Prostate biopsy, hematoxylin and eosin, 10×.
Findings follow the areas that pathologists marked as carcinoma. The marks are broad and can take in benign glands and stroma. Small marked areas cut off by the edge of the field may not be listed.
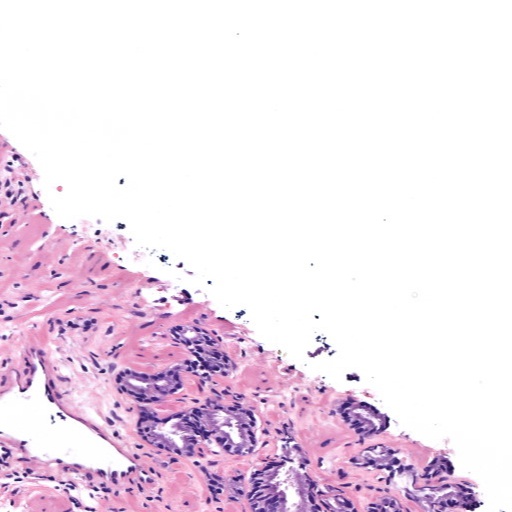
Prostatic adenocarcinoma, Gleason pattern 3 in about 25% of the tissue.